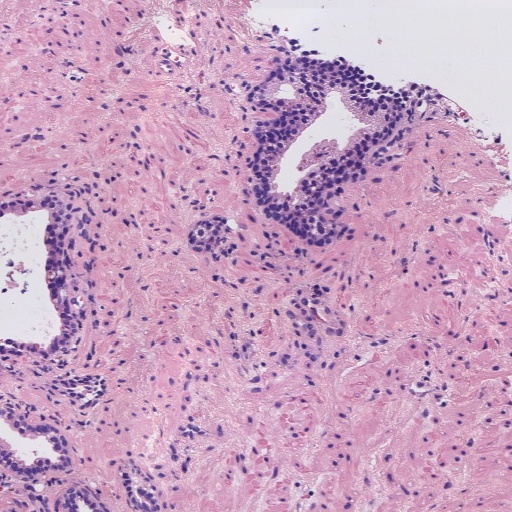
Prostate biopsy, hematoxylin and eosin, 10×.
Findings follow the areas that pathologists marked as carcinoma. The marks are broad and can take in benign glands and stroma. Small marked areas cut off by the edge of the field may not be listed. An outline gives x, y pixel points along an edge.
Benign prostatic tissue; no carcinoma.